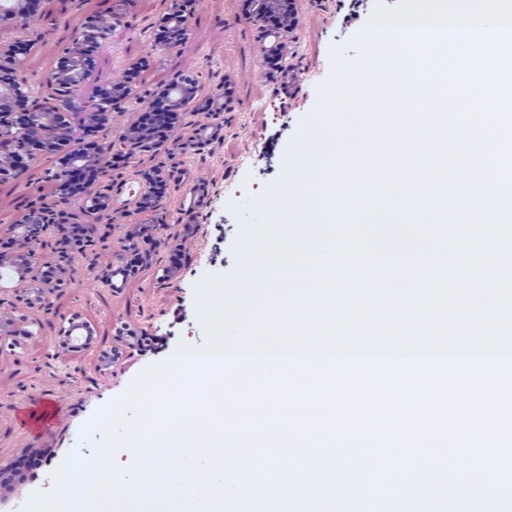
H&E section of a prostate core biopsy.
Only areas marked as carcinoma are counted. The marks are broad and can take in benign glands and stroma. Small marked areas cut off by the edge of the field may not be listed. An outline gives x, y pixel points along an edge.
Adenocarcinoma, Gleason pattern 4 in about 60% of the tissue.
No cribriform glands.
Pattern 4:
197,0 111,9 50,56 28,39 0,47 0,359 40,327 180,279 204,253 230,84 156,62 189,35